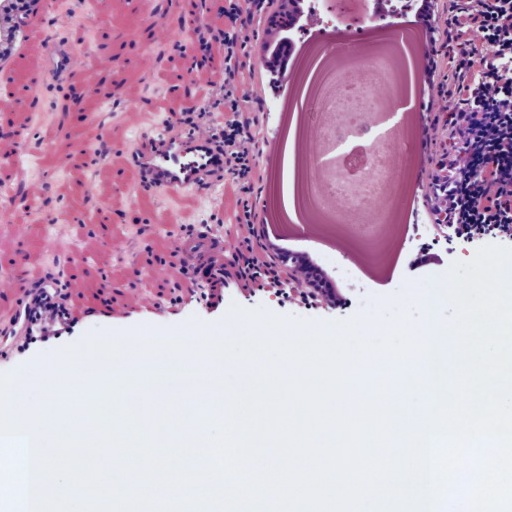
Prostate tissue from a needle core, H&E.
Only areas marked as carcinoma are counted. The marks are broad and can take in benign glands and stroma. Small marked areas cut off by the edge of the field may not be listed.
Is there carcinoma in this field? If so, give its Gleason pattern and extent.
Benign prostatic tissue; no carcinoma.